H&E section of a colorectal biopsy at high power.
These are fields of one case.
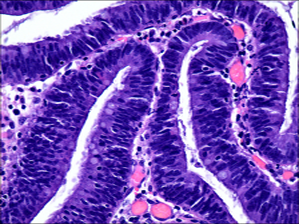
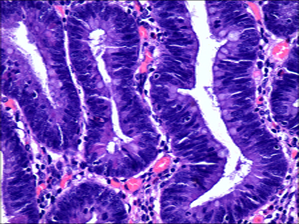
Diagnosis: high-grade intraepithelial neoplasia.